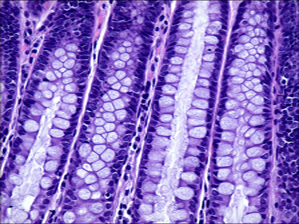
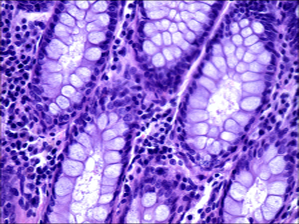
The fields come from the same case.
H&E section of a colorectal biopsy at high power.
The findings are those of normal colorectal mucosa.